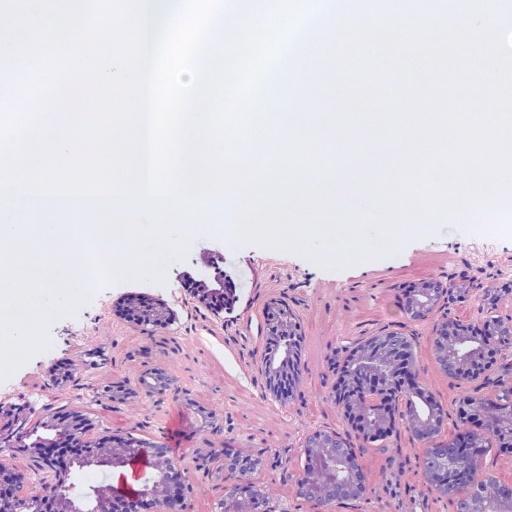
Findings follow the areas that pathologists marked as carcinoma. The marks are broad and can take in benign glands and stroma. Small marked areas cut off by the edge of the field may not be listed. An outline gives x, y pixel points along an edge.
Prostate biopsy, hematoxylin and eosin, 10×.
Adenocarcinoma, Gleason pattern 3 in about 75% of the tissue.
Pattern 3:
511,288 458,270 384,295 395,328 332,361 298,358 301,299 271,295 275,411 303,448 233,436 178,380 181,319 120,294 126,347 82,347 33,380 39,395 1,398 0,511 511,511